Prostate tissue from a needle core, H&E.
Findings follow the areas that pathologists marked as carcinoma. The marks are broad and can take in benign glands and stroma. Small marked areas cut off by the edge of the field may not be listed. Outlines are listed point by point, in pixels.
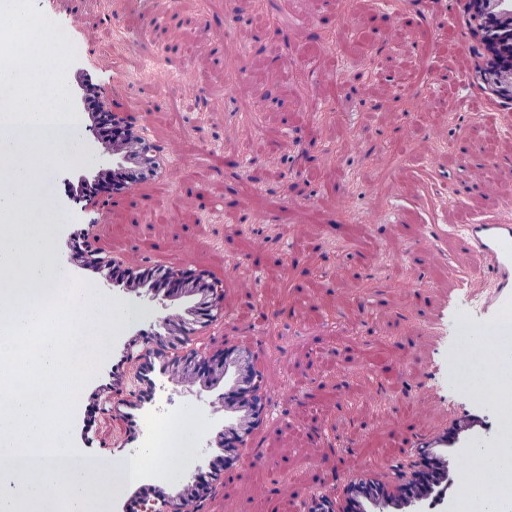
No carcinoma. Benign prostate.